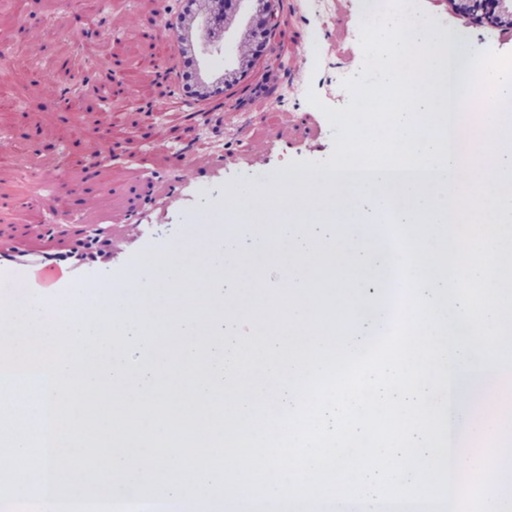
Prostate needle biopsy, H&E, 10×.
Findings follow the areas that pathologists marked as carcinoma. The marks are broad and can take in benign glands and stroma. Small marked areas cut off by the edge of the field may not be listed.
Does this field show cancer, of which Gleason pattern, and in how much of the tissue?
Benign prostatic tissue; no carcinoma.